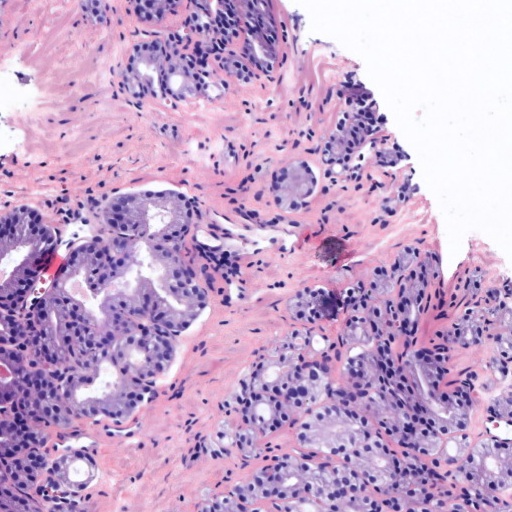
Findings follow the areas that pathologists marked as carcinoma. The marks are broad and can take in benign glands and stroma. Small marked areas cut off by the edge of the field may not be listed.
H&E section of a prostate core biopsy.
Diagnosis: prostatic adenocarcinoma
Gleason pattern 4: about 55% of the tissue
Cribriform pattern: absent.